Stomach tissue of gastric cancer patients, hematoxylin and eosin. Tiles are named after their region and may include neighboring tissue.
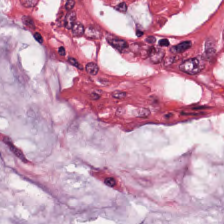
Tissue type: mucus.